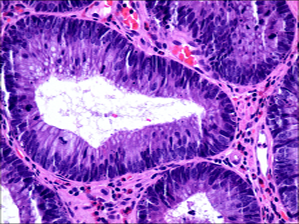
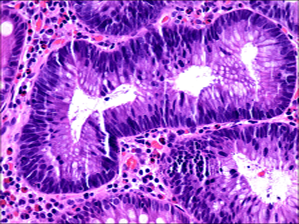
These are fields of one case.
Endoscopic biopsy of the large bowel, hematoxylin and eosin.
Impression: low-grade dysplasia (intraepithelial neoplasia).